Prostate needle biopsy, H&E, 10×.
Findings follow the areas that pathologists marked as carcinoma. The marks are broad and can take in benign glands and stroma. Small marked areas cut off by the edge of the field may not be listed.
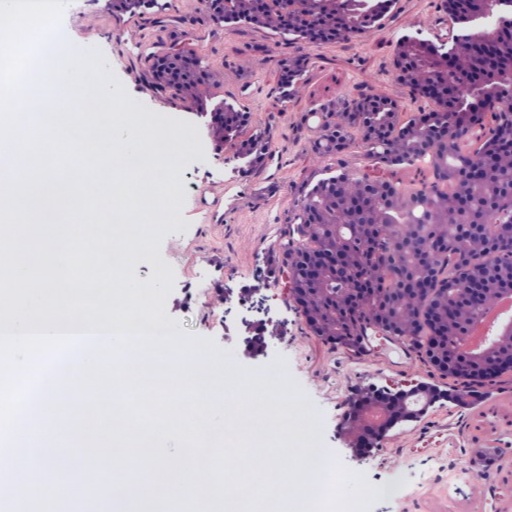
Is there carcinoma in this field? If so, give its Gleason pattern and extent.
Yes: adenocarcinoma, Gleason pattern 4.
Pattern 4 in about 70% of the tissue.
No cribriform glands.